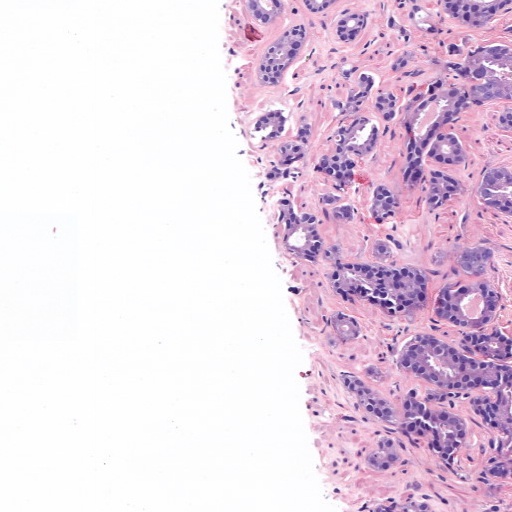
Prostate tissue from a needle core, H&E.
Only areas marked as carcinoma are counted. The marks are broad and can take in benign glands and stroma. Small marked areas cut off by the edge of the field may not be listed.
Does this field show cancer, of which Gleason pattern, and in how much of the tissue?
Yes: prostatic adenocarcinoma, Gleason pattern 3.
Pattern 3 in under 5% of the tissue.